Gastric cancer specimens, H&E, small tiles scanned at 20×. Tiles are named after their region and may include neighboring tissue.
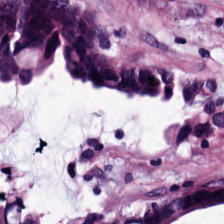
Tumor epithelium.
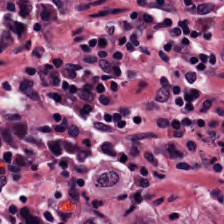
Lymphocyte aggregate.
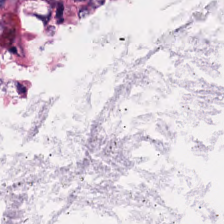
Mucus.
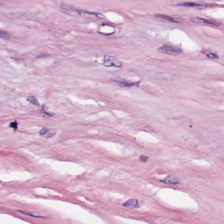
Muscle.